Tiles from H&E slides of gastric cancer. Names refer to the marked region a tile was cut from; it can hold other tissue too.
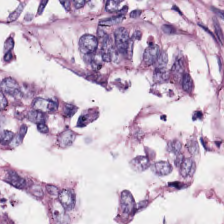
Region of tumor epithelium.